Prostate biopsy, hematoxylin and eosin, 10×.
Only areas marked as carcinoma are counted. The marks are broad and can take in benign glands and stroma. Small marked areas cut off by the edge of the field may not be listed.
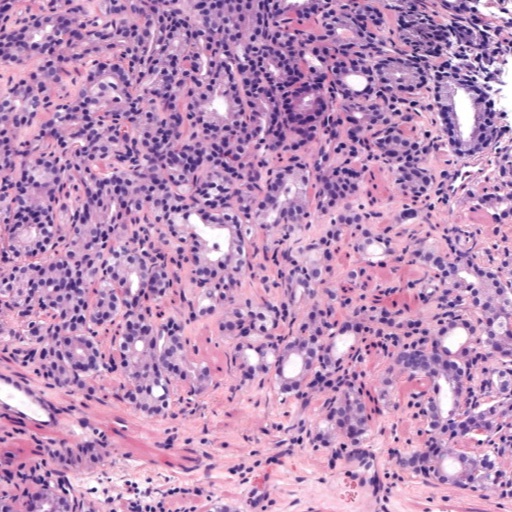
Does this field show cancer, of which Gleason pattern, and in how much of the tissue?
Yes: prostatic adenocarcinoma, Gleason pattern 4.
Pattern 4 in about 80% of the tissue.
No cribriform glands.